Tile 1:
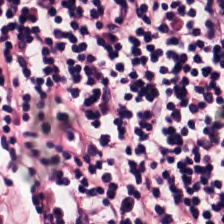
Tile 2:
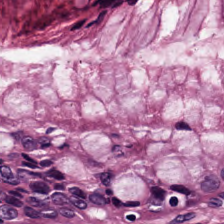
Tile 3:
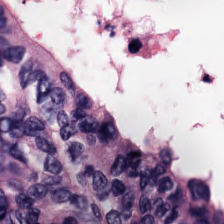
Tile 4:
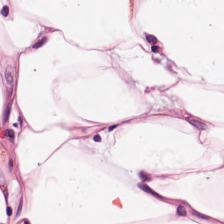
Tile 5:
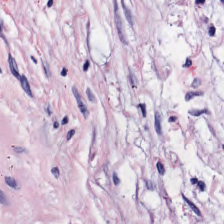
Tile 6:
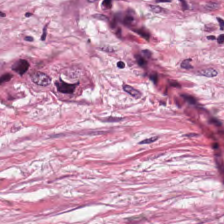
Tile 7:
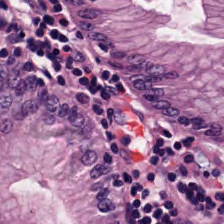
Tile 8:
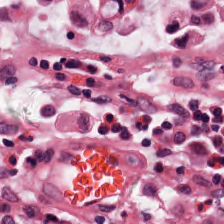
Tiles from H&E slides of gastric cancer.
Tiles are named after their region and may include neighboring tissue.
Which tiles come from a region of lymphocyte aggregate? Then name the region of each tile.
Tile 1.
Tile 1: lymphocyte aggregate.
Tile 2: normal gastric mucosa.
Tile 3: tumor epithelium.
Tile 4: adipose tissue.
Tile 5: stroma.
Tile 6: stroma.
Tile 7: normal gastric mucosa.
Tile 8: stroma.